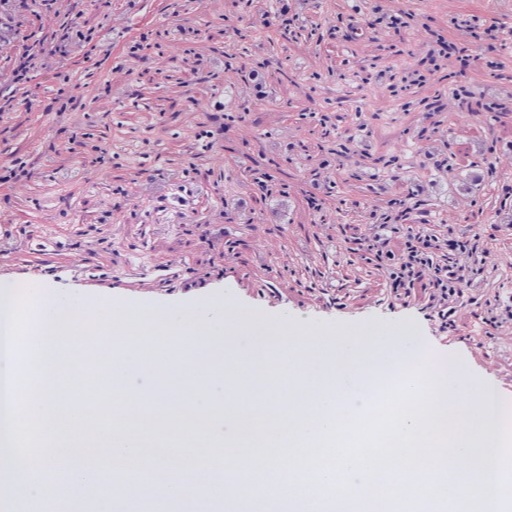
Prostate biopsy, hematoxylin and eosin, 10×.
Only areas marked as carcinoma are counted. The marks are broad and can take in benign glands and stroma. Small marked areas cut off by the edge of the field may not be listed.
Adenocarcinoma, Gleason pattern 5 in nearly all of the tissue.